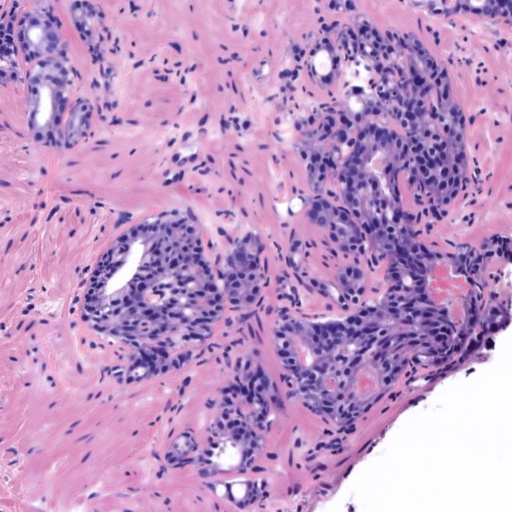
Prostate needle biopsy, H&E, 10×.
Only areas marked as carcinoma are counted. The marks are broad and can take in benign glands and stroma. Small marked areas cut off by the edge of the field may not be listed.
Prostatic adenocarcinoma, Gleason pattern 4 in about 60% of the tissue.
No cribriform glands.